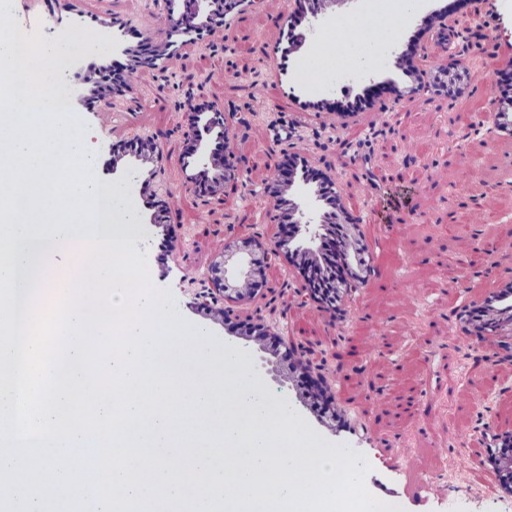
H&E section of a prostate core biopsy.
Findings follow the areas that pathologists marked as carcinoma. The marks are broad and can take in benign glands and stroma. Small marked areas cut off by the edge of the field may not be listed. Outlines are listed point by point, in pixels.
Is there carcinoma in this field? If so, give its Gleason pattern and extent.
No carcinoma. Benign prostate.